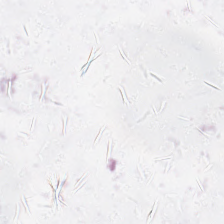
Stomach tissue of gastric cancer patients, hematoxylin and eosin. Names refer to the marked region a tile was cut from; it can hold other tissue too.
Tissue type: mucin.
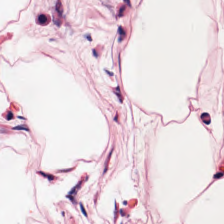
Tissue type: adipose tissue.
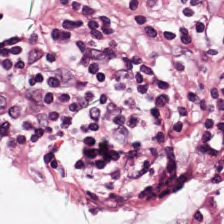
Tissue type: lymphocyte aggregate.
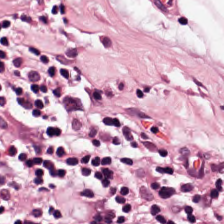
Tissue type: lymphocyte aggregate.
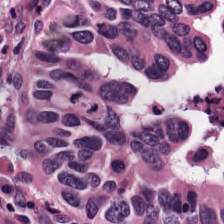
Tissue type: tumor epithelium.
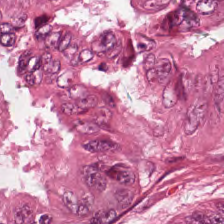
Tissue type: tumor epithelium.